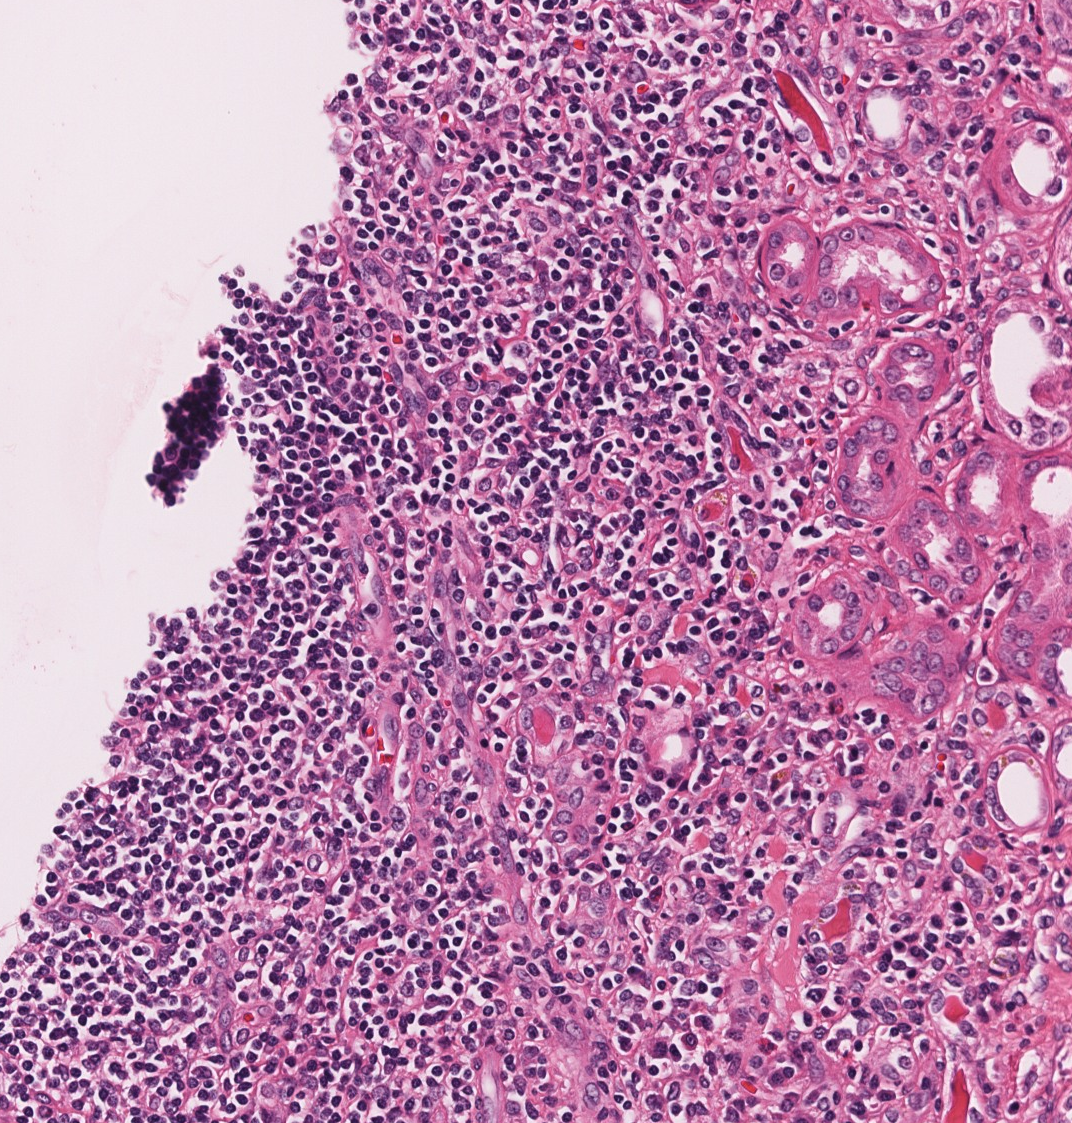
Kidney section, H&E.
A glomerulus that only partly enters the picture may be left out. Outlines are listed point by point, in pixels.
No glomeruli in this field.